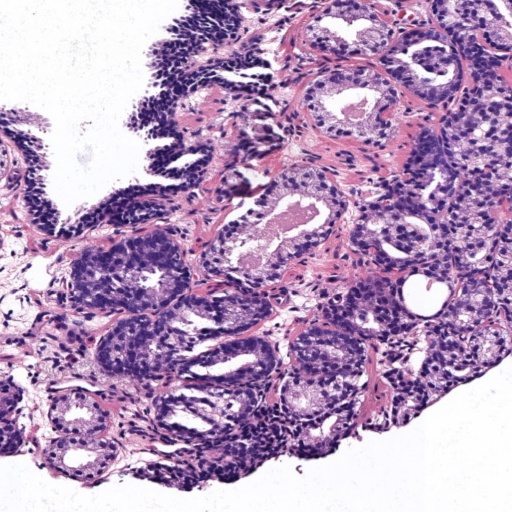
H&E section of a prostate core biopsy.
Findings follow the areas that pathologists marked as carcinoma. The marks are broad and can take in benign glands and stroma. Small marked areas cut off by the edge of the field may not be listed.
Diagnosis: prostatic adenocarcinoma
Gleason pattern 4: about 20% of the tissue
Gleason pattern 3: about 15% of the tissue